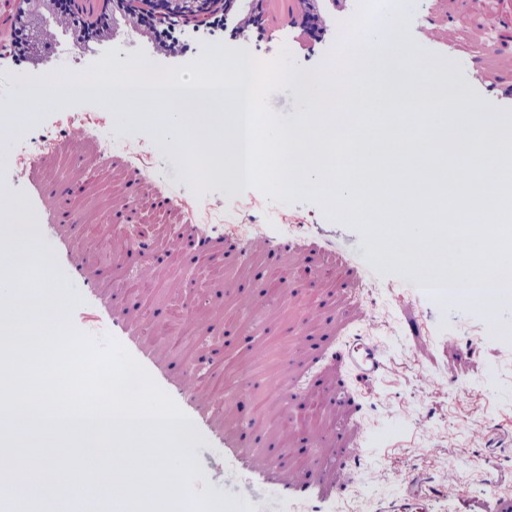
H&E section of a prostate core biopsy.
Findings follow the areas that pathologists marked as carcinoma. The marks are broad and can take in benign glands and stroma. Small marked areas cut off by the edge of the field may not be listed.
No carcinoma. Benign prostate.